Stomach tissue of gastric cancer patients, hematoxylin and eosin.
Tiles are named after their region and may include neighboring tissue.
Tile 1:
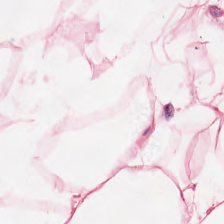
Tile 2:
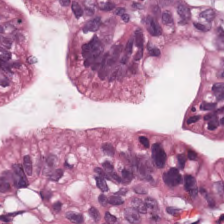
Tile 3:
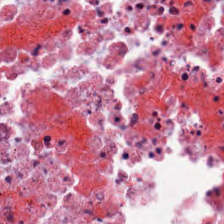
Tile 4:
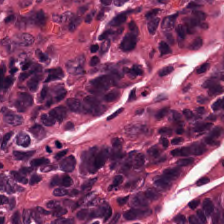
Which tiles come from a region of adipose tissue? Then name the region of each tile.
Tile 1.
Tile 1: adipose tissue.
Tile 2: tumor epithelium.
Tile 3: debris.
Tile 4: tumor epithelium.